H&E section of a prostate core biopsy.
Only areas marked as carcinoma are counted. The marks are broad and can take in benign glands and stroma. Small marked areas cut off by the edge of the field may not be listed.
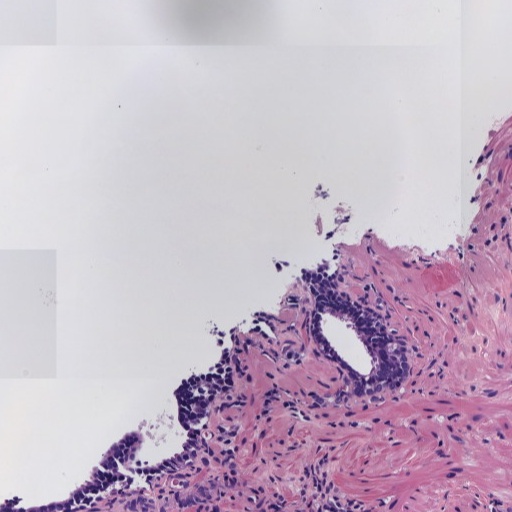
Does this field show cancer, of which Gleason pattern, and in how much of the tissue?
Benign prostatic tissue; no carcinoma.